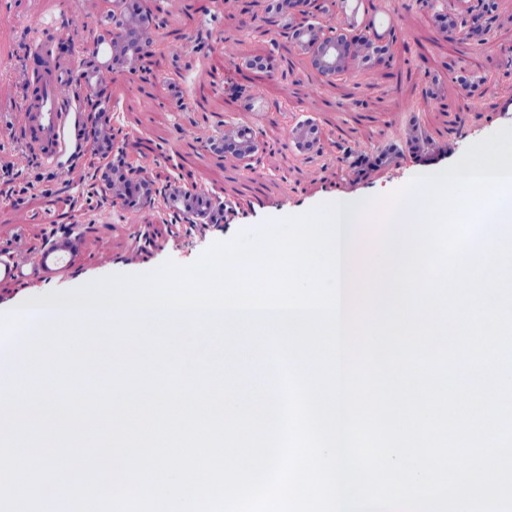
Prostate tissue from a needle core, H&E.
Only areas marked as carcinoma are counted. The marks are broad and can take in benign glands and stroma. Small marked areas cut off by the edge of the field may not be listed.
Adenocarcinoma of the prostate, Gleason pattern 4 in nearly all of the tissue.
No cribriform glands.